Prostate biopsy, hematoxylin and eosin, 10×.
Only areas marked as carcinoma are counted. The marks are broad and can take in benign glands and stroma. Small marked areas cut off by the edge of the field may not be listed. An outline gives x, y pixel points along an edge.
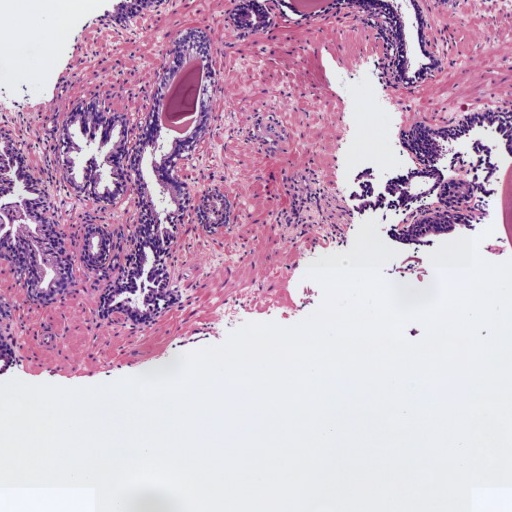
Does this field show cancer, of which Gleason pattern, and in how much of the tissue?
No carcinoma. Benign prostate.